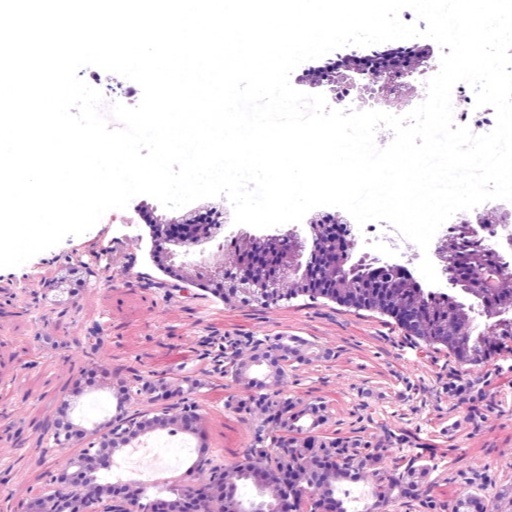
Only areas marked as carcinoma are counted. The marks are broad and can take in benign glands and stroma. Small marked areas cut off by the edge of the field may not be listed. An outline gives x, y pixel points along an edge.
Prostate needle biopsy, H&E, 10×.
Adenocarcinoma, Gleason pattern 4 in about 10% of the tissue.
No cribriform glands.
Pattern 4:
233,365 234,389 221,400 219,417 249,432 245,461 270,467 299,511 417,511 434,476 431,465 418,464 400,476 387,474 388,442 324,439 318,427 327,421 326,406 302,404 290,394 290,371 335,362 337,349 290,330 275,331 262,349